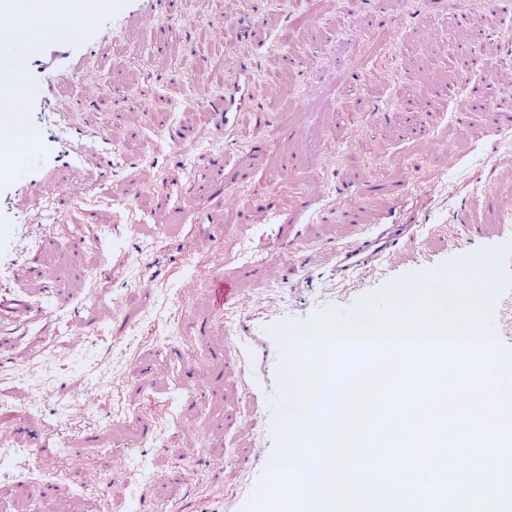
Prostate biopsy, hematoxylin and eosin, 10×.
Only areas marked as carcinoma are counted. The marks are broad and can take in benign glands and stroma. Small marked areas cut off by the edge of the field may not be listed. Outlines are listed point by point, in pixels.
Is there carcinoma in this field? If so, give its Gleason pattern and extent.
No carcinoma. Benign prostate.